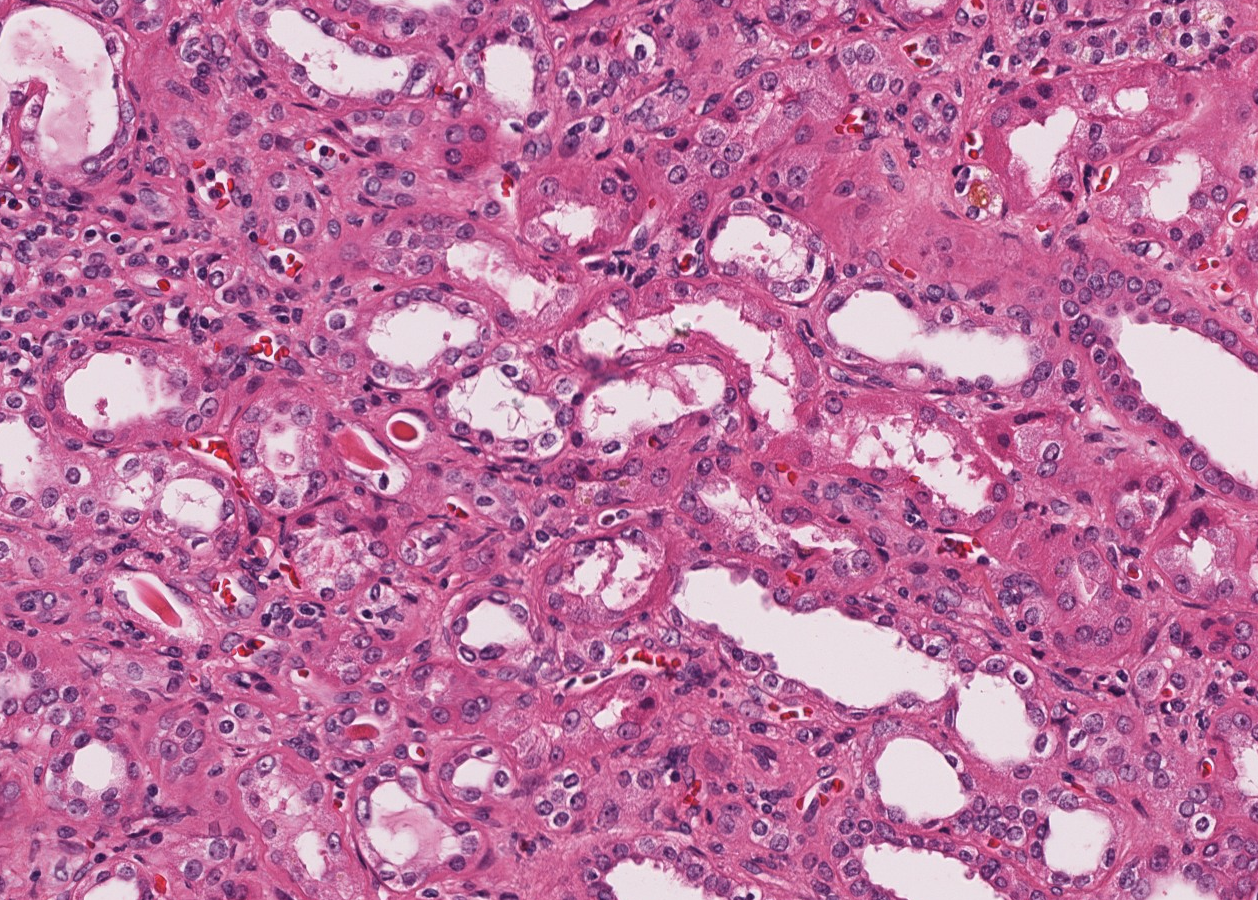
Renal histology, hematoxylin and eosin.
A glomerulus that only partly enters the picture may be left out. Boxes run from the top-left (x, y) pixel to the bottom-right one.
This field holds no glomerulus.